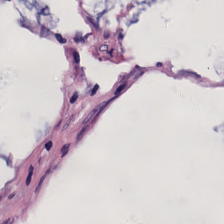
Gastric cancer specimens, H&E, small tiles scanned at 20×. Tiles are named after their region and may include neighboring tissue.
Tissue type: adipose tissue.
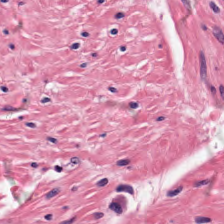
Tissue type: smooth muscle.
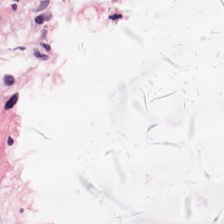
Tissue type: mucin.
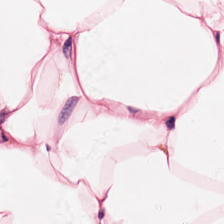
Tissue type: adipose tissue.